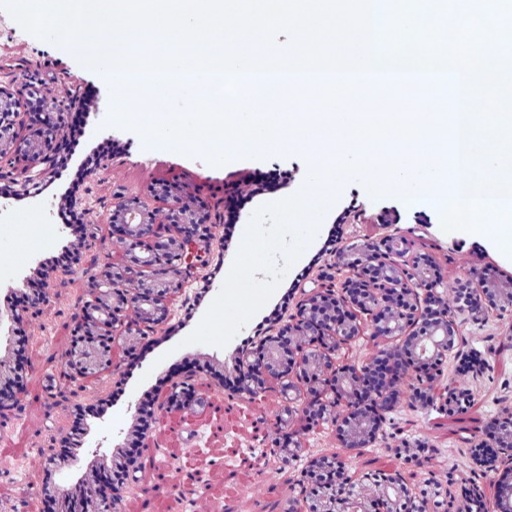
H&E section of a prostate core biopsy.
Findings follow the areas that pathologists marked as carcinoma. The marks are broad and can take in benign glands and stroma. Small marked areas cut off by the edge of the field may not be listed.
Adenocarcinoma of the prostate, Gleason pattern 3 in about 35% and pattern 4 in under 5% of the tissue.